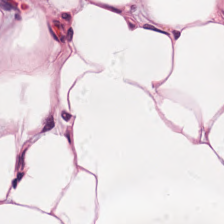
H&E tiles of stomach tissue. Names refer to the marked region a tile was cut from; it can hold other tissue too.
Region of adipose tissue.